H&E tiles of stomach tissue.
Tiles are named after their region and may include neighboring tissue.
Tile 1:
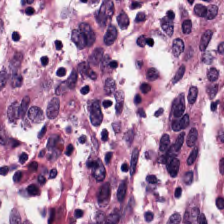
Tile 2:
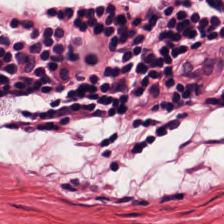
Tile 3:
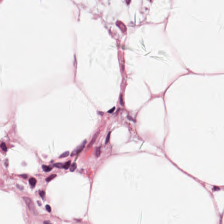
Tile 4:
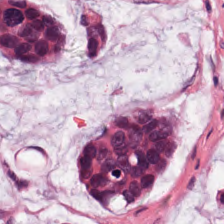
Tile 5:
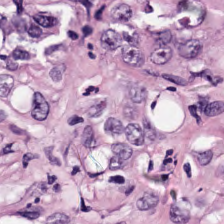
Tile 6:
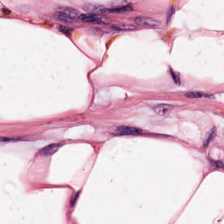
Tile 1: tumor epithelium.
Tile 2: lymphocyte aggregate.
Tile 3: adipose tissue.
Tile 4: mucus.
Tile 5: tumor epithelium.
Tile 6: adipose tissue.